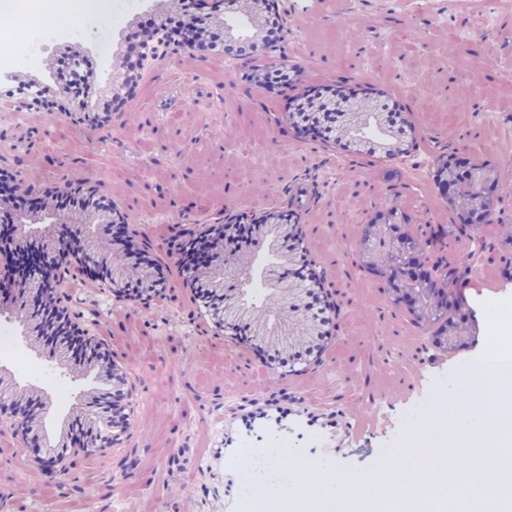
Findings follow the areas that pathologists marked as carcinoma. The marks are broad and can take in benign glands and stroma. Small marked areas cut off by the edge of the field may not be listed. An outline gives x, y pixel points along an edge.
Prostate biopsy, hematoxylin and eosin, 10×.
Adenocarcinoma of the prostate, Gleason pattern 4 in about 10% of the tissue.
Cribriform pattern: absent.
Pattern 4:
(455, 150) (442, 157) (430, 178) (445, 206) (442, 220) (425, 216) (404, 200) (387, 200) (362, 223) (356, 242) (362, 273) (387, 286) (425, 331) (424, 348) (436, 356) (462, 355) (476, 341) (464, 288) (480, 253) (479, 226) (499, 235) (501, 284) (511, 287) (511, 216) (497, 207) (501, 184) (488, 163)